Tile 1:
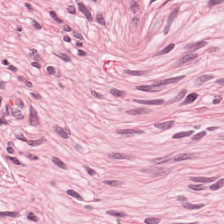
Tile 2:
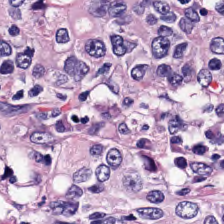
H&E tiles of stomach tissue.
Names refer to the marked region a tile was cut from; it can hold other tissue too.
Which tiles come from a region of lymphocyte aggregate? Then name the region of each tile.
None of them.
Tile 1: stroma.
Tile 2: tumor epithelium.